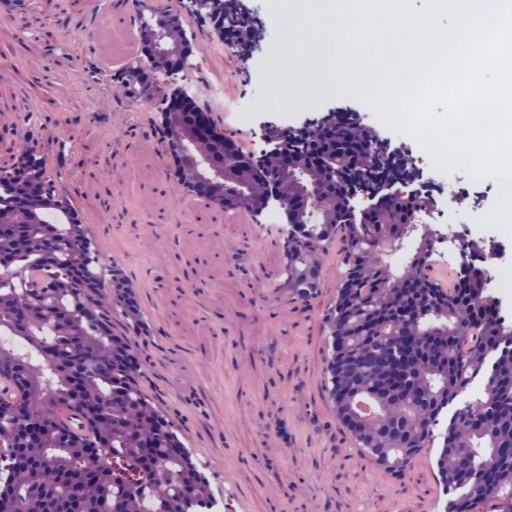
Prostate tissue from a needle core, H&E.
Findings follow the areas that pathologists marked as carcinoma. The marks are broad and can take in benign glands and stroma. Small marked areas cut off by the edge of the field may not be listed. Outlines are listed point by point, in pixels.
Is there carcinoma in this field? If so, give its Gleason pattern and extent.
Yes: prostatic adenocarcinoma, Gleason pattern 4.
Pattern 4 in about 55% of the tissue.
Cribriform glands are present.
Pattern 4:
0,186 0,442 11,449 0,511 227,511 156,384 95,223 74,202
127,0 146,63 155,149 176,175 276,242 282,294 304,323 322,298 324,245 334,249 331,400 360,430 378,469 401,481 426,449 436,466 427,511 511,511 511,315 469,233 345,119 250,146 225,140 194,97 199,49 182,0 167,10